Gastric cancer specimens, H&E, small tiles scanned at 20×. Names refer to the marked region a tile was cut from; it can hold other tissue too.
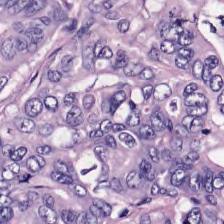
Tissue type: tumor epithelium.
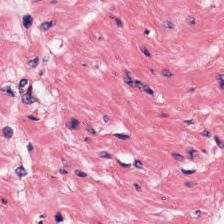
Tissue type: muscle.